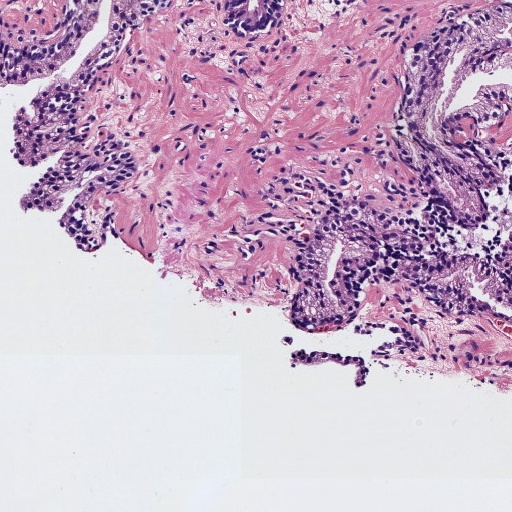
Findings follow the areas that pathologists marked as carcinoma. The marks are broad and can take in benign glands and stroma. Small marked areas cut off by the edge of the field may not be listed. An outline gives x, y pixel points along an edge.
H&E section of a prostate core biopsy.
Benign prostatic tissue; no carcinoma.